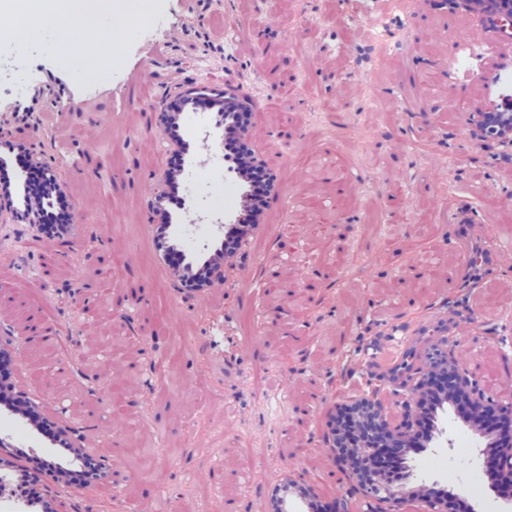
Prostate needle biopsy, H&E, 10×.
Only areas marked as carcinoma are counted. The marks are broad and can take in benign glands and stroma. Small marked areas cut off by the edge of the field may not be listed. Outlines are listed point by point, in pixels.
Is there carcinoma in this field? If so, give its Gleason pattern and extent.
Benign prostatic tissue; no carcinoma.